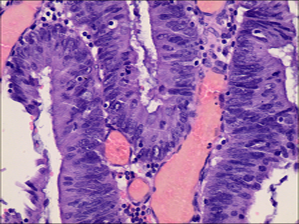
Endoscopic biopsy of the large bowel, hematoxylin and eosin.
This is high-grade intraepithelial neoplasia.